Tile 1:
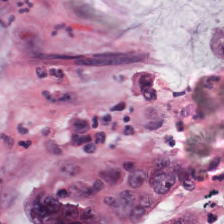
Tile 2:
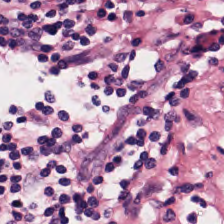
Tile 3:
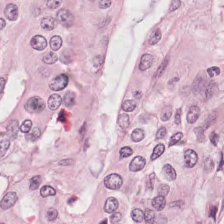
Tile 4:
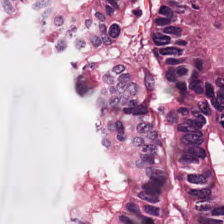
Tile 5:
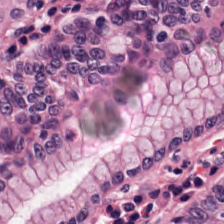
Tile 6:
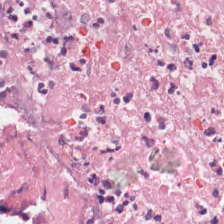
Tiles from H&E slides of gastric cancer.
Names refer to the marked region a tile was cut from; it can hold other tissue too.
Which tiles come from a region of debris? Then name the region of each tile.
Tile 6.
Tile 1: tumor epithelium.
Tile 2: lymphocyte aggregate.
Tile 3: tumor epithelium.
Tile 4: tumor epithelium.
Tile 5: normal gastric mucosa.
Tile 6: debris.